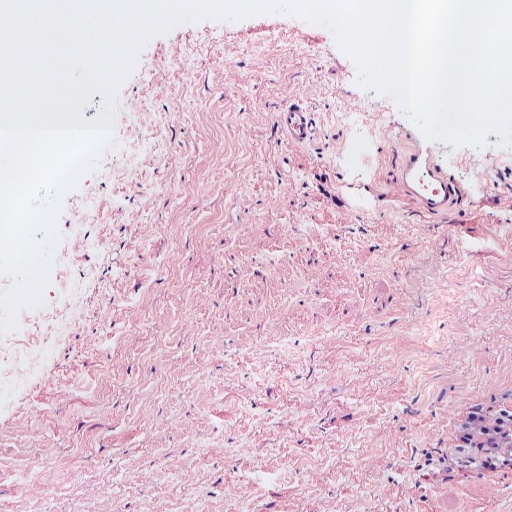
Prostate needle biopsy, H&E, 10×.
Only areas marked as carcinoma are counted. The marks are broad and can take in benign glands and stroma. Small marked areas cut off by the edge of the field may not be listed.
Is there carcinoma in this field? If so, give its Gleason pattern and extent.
Yes: prostatic adenocarcinoma, Gleason pattern 5.
Pattern 5 in under 5% of the tissue.